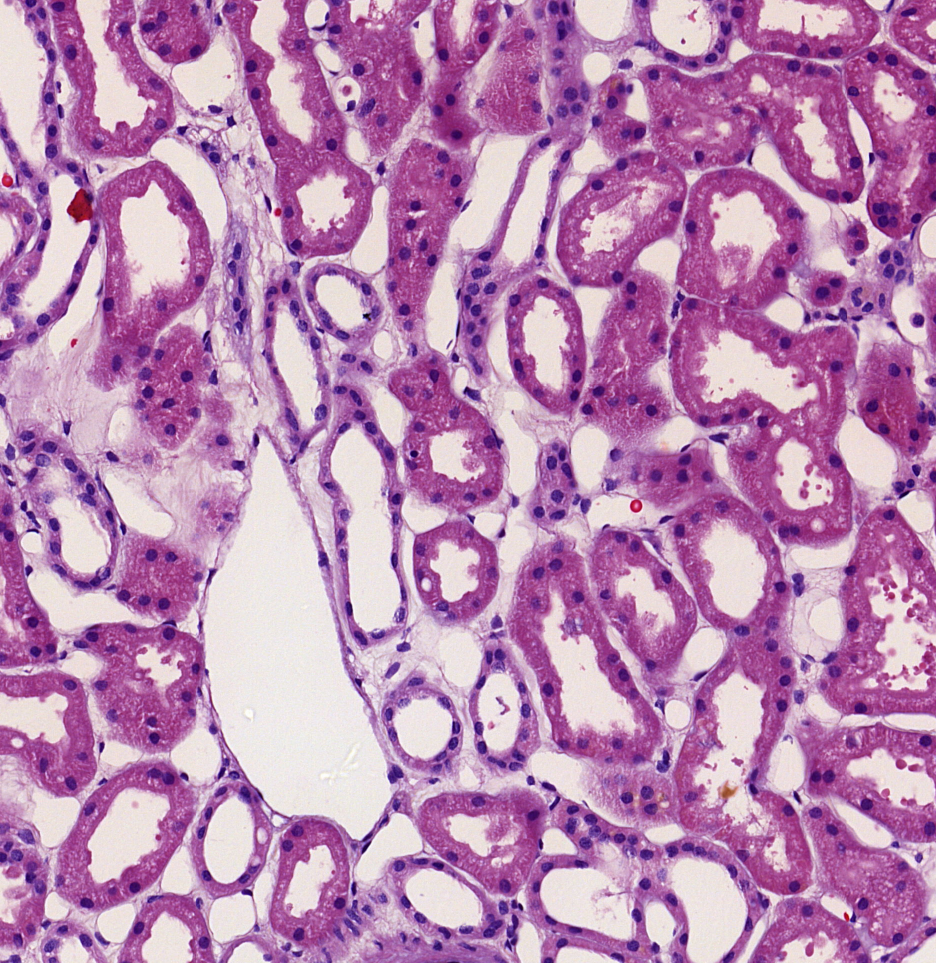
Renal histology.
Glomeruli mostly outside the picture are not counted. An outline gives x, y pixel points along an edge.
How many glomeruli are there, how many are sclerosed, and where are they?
No glomeruli in this field.